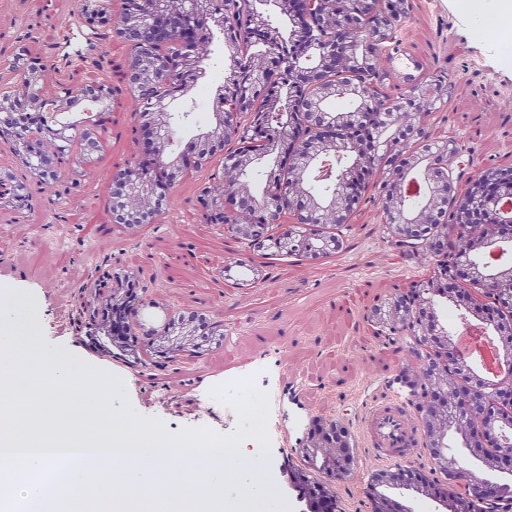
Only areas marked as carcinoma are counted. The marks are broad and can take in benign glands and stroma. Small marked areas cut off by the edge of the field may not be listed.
Prostate needle biopsy, H&E, 10×.
Adenocarcinoma, Gleason pattern 3 in about 75% of the tissue.